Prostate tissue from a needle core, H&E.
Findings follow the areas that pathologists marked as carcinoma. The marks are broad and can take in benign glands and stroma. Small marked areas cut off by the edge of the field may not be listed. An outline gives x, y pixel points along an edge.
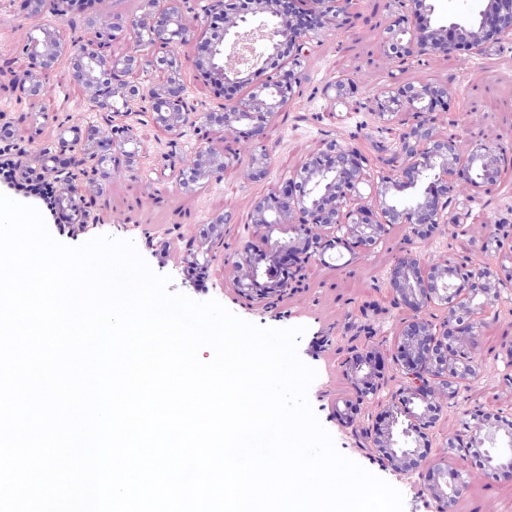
Diagnosis: adenocarcinoma
Gleason pattern 4: about 45% of the tissue
Gleason pattern 3: about 10% of the tissue
No cribriform glands.
Pattern 4:
(48, 0) (0, 0) (0, 158) (24, 144) (68, 54) (63, 33) (49, 21)
(225, 0) (147, 0) (136, 14) (91, 8) (79, 17) (80, 45) (70, 55) (70, 71) (81, 101) (62, 127) (37, 142) (20, 168) (20, 176) (39, 186) (69, 221) (90, 227) (116, 187) (145, 171) (149, 147) (184, 135) (191, 114) (186, 70) (199, 58)
(455, 92) (423, 77) (364, 96) (353, 76) (300, 91) (312, 72) (310, 59) (300, 58) (230, 108) (208, 105) (193, 124) (195, 145) (181, 180) (214, 194) (224, 211) (206, 215) (174, 260) (178, 279) (195, 292) (264, 308) (289, 295) (309, 260) (346, 273) (360, 253) (382, 248) (401, 228) (435, 224) (444, 235) (461, 235) (480, 210) (458, 188) (461, 155) (435, 131)
Pattern 3:
(346, 352) (343, 371) (360, 390) (373, 417) (376, 450) (389, 471) (410, 478) (426, 503) (452, 511) (472, 483) (511, 481) (511, 415) (476, 401) (464, 408) (441, 439) (436, 438) (433, 426) (444, 402) (419, 387) (394, 384) (383, 359) (388, 341) (382, 340) (373, 350)
(407, 255) (395, 260) (391, 264) (386, 275) (386, 281) (392, 291) (393, 308) (395, 312) (389, 328) (394, 329) (407, 315) (414, 312) (423, 312) (425, 309) (430, 307) (430, 301) (428, 300) (428, 295) (421, 281) (421, 275) (414, 259)